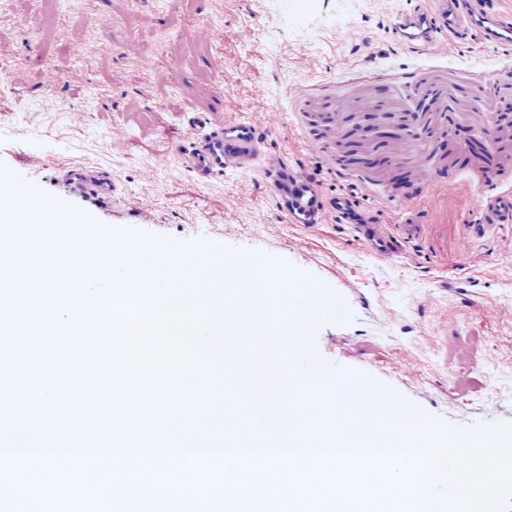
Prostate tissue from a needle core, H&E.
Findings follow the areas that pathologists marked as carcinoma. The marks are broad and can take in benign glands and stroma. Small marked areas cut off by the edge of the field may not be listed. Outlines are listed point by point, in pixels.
Benign prostatic tissue; no carcinoma.